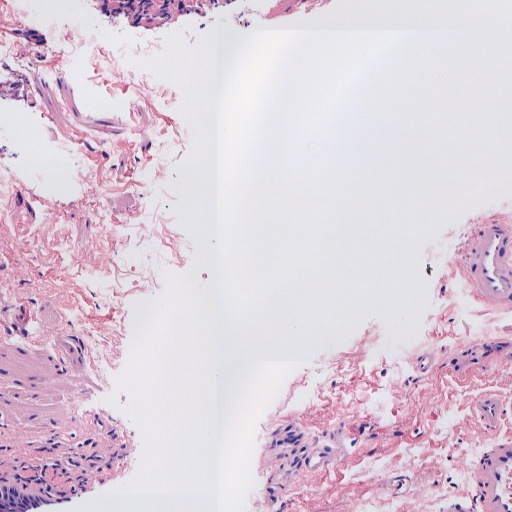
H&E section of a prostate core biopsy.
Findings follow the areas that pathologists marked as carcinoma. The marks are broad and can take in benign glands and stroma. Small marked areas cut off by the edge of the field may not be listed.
Benign prostatic tissue; no carcinoma.